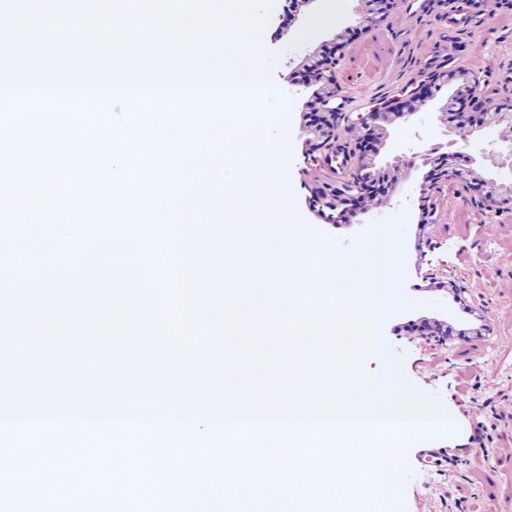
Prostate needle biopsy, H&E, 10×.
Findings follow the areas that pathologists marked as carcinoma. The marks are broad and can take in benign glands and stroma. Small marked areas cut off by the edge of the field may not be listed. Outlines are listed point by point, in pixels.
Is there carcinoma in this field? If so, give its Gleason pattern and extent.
Benign prostatic tissue; no carcinoma.